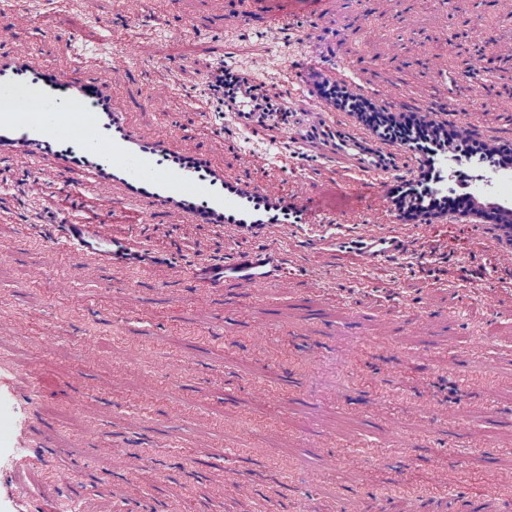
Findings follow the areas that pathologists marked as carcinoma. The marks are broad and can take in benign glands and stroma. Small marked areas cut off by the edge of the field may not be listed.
H&E section of a prostate core biopsy.
Benign prostatic tissue; no carcinoma.